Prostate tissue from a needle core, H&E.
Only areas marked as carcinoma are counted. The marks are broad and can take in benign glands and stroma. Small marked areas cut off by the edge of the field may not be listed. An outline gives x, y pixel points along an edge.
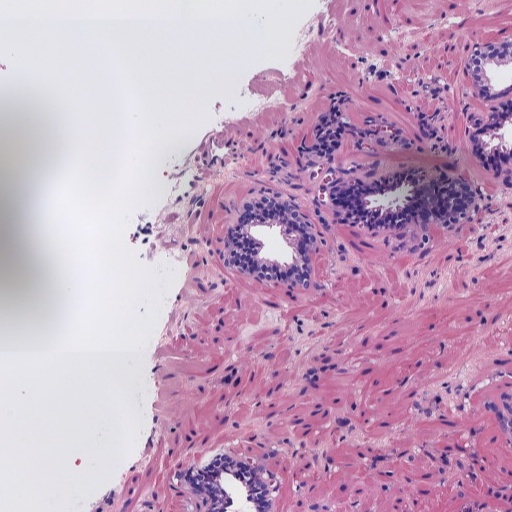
No carcinoma. Benign prostate.